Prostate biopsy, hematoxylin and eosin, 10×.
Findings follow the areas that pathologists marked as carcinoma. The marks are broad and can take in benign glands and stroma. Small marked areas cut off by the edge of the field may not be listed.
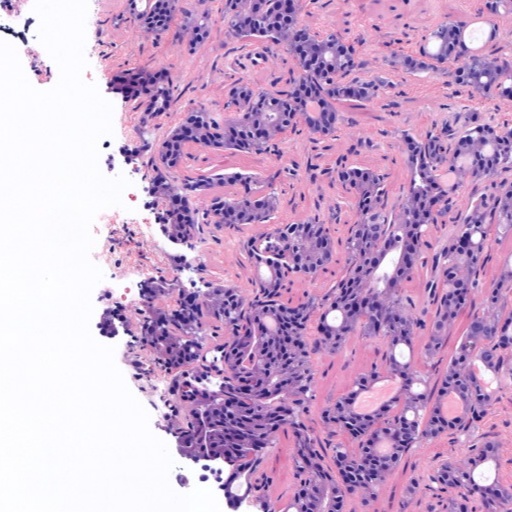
Prostatic adenocarcinoma, Gleason pattern 4 in nearly all of the tissue.